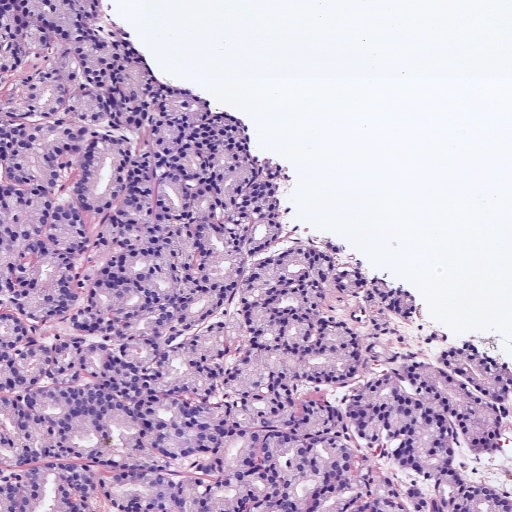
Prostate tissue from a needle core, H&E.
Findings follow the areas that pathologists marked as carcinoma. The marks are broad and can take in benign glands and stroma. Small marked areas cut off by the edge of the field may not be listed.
Prostatic adenocarcinoma, Gleason pattern 4 in nearly all of the tissue.
No cribriform glands.